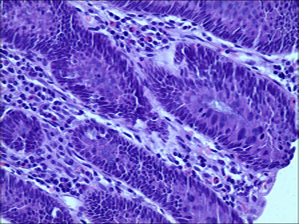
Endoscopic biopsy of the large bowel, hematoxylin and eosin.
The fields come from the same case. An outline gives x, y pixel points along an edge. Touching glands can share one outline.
Glands in the picture above:
0,0 0,37 20,49 38,48 52,61 56,79 96,102 102,114 145,119 147,105 137,80 106,35 73,29 72,11 61,0
0,120 0,139 11,147 34,151 35,147 40,144 40,129 35,118 31,119 20,111 14,111
0,170 0,223 71,223 68,211 54,199 33,189 29,182
73,130 72,141 77,154 109,173 125,174 131,184 138,186 152,201 171,210 179,223 242,223 237,213 214,193 183,174 172,172 161,159 106,125 94,123
86,200 94,223 170,223 148,207 137,207 117,196 94,193
111,0 135,10 179,14 265,54 298,47 298,0
146,65 161,104 182,122 217,137 251,164 271,168 290,161 298,127 273,84 257,83 247,68 234,70 214,51 190,43 177,46 179,76
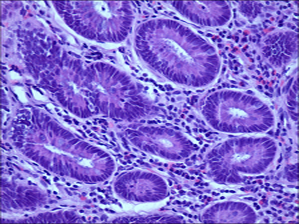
Glands in the picture above:
0,178 0,211 8,207 28,209 43,203 46,199 37,186 25,187
84,217 75,214 71,210 55,210 22,220 6,220 0,218 0,223 84,223
12,123 16,147 54,172 82,180 102,180 112,170 113,161 100,148 75,138 33,107 21,110
18,27 28,71 40,81 38,86 50,90 81,117 100,111 121,118 144,114 141,97 128,76 105,63 86,63 44,34
53,0 62,19 85,37 121,40 126,35 131,20 126,0
181,216 131,218 129,220 117,218 107,223 184,223
115,183 116,190 127,199 152,201 165,196 165,185 158,176 151,173 128,173 122,176
127,129 132,142 144,150 148,149 170,158 186,156 192,151 191,142 171,129 144,126
142,25 136,43 145,60 171,80 194,85 210,82 219,61 208,43 168,19
174,0 177,10 197,23 221,25 229,17 225,0
203,108 203,114 212,125 227,132 266,129 271,120 263,103 238,93 216,92 208,97
204,213 204,223 253,223 254,220 253,211 244,203 217,203
274,143 268,138 230,139 209,153 210,166 220,178 239,181 238,171 260,172 273,157
282,33 274,34 270,39 266,40 266,48 264,50 270,61 279,65 289,60 288,55 294,48 294,40
298,79 295,81 293,87 287,97 287,102 289,105 289,112 291,117 294,120 298,118
This is low-grade intraepithelial neoplasia.